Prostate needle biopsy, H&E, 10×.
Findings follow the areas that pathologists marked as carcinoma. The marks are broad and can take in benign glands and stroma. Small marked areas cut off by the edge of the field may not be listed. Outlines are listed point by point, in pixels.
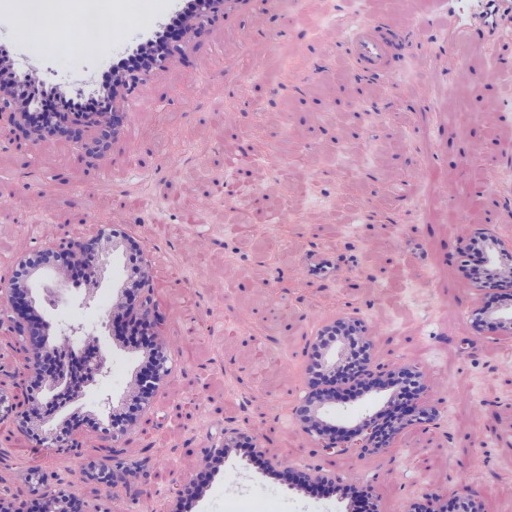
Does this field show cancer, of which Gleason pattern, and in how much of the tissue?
Benign prostatic tissue; no carcinoma.